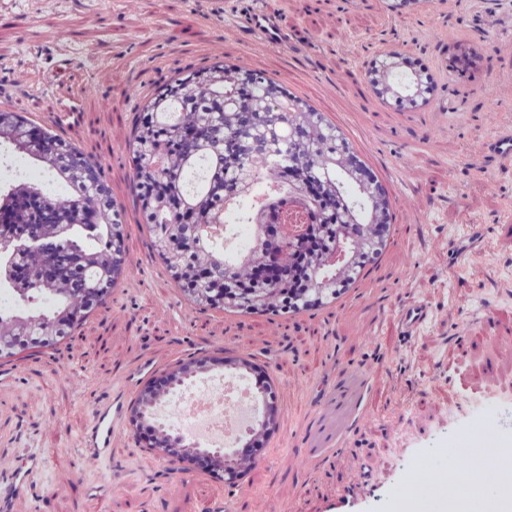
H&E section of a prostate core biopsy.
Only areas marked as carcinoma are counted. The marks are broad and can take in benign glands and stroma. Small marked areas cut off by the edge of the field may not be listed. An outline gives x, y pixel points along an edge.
Adenocarcinoma, Gleason pattern 4 in about 30% and pattern 3 in about 10% of the tissue.
There is a cribriform component.
Pattern 4:
5,113 0,145 63,182 62,194 48,194 23,179 11,161 0,161 0,173 8,174 8,185 0,188 0,284 19,300 18,312 0,313 0,359 11,360 66,338 105,303 122,277 125,248 112,182 95,161 44,124
173,76 135,118 137,198 177,294 214,316 284,317 326,308 389,250 395,216 354,141 281,81 235,60
Pattern 3:
234,348 183,357 140,383 124,414 129,439 212,483 231,486 244,479 282,433 280,398 287,392 270,390 248,354
190,0 194,3 198,3 200,5 201,4 203,7 210,8 212,10 224,10 225,8 231,6 234,3 243,4 249,10 256,13 264,20 268,21 269,23 276,24 280,28 284,29 289,35 296,40 302,42 310,48 318,52 326,53 328,55 333,56 334,58 336,56 335,53 336,52 334,52 329,47 321,43 319,40 306,34 296,26 286,21 265,3 263,4 258,0
360,72 373,89 377,103 394,115 417,117 426,113 433,104 441,104 480,124 511,135 511,120 477,106 457,103 432,83 413,55 399,44 388,44 381,49 372,75 365,68